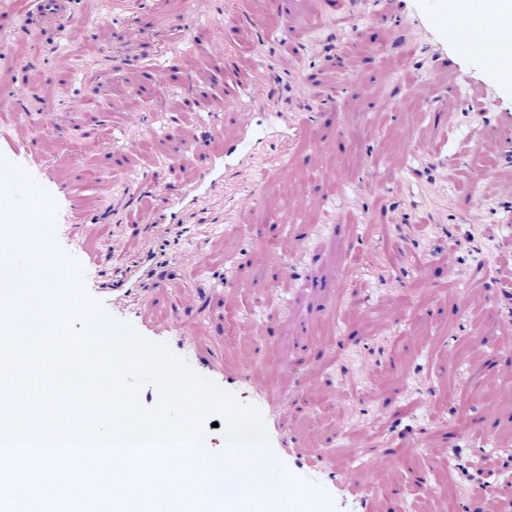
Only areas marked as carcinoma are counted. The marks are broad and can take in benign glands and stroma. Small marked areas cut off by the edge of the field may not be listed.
Prostate tissue from a needle core, H&E.
Benign prostatic tissue; no carcinoma.